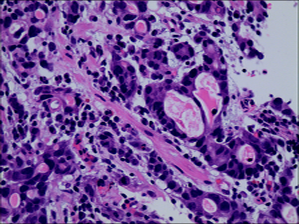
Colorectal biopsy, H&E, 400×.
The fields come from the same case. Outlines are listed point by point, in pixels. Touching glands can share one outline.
Tumor epithelium in the picture above:
(36, 0) (32, 0) (33, 2) (26, 7) (12, 10) (0, 19) (0, 31) (7, 27) (13, 19) (24, 11) (34, 10) (36, 13) (31, 19) (33, 24) (23, 36) (18, 45) (10, 45) (8, 51) (13, 55) (13, 65) (15, 70) (21, 77) (26, 76) (34, 64) (29, 59) (25, 43) (31, 36) (37, 34) (41, 30) (43, 17) (47, 11) (46, 6) (38, 3)
(0, 128) (0, 166) (8, 167) (6, 177) (13, 181) (9, 186) (0, 186) (0, 220) (11, 215) (13, 223) (46, 223) (48, 201) (44, 192) (48, 175) (52, 171) (72, 173) (79, 164) (66, 144) (59, 142) (47, 146) (42, 163) (27, 165) (23, 158) (7, 150)
(8, 96) (8, 118) (13, 126) (14, 137) (23, 138) (27, 130) (25, 123) (27, 112) (16, 101) (15, 95)
(35, 90) (35, 94) (42, 99) (44, 107) (49, 112) (61, 110) (72, 114) (78, 111) (79, 94) (70, 88) (44, 85)
(81, 196) (78, 205) (78, 221) (79, 223) (93, 223) (91, 210) (85, 198)
(113, 51) (110, 69) (119, 82) (116, 86) (112, 86) (108, 82) (107, 77) (104, 74) (104, 70) (101, 68) (98, 78) (100, 88) (103, 91) (108, 92) (112, 100) (121, 99) (126, 106) (129, 107) (131, 104) (132, 95) (135, 92) (140, 91) (140, 86) (136, 84) (134, 69)
(100, 135) (101, 143) (112, 153) (117, 153) (122, 160) (132, 164) (136, 163) (132, 151) (127, 146) (121, 144) (108, 133)
(115, 0) (113, 11) (117, 15) (130, 21) (126, 27) (133, 28) (137, 34) (145, 34) (148, 31) (148, 22) (144, 14) (146, 0)
(152, 38) (148, 41) (148, 45) (142, 50) (142, 57) (147, 60) (147, 67) (152, 76) (159, 76) (165, 72) (167, 68) (167, 61) (161, 52) (160, 40) (158, 38)
(200, 32) (194, 41) (205, 51) (203, 63) (178, 82) (165, 80) (147, 85) (146, 108) (169, 132) (195, 142) (206, 161) (236, 178) (257, 176) (276, 146) (283, 142) (273, 138) (262, 142) (247, 131) (239, 138) (221, 142) (220, 114) (228, 102) (224, 54)
(151, 153) (148, 164) (149, 171) (164, 180) (169, 188) (176, 189) (181, 194) (179, 198) (189, 209) (194, 212) (208, 211) (214, 216) (225, 216) (227, 223) (247, 223) (244, 219) (245, 210) (242, 199) (230, 200) (217, 193) (199, 190) (190, 183) (187, 186) (176, 183) (170, 178) (161, 159) (154, 151)
(171, 47) (171, 50) (176, 57) (188, 58) (192, 55) (192, 48) (186, 42) (178, 43)
(183, 0) (193, 12) (206, 12) (220, 16) (224, 14) (224, 7) (221, 0) (203, 0) (200, 4) (194, 4) (188, 0)
(235, 11) (233, 15) (233, 36) (237, 41) (241, 49) (246, 49) (248, 51) (249, 56) (257, 56) (261, 58) (262, 55) (252, 46) (251, 41) (248, 39) (240, 37) (238, 35) (239, 24) (242, 20) (242, 16) (237, 11)
(248, 0) (247, 1) (247, 11) (252, 13) (252, 16) (254, 19) (262, 20) (266, 15) (266, 13) (264, 11) (265, 7) (264, 1) (263, 0)
(291, 168) (288, 168) (286, 175) (280, 179) (279, 188) (272, 200) (273, 208) (270, 211) (270, 216) (279, 216) (281, 208) (286, 203) (298, 205) (298, 199) (291, 193) (289, 185) (291, 179)
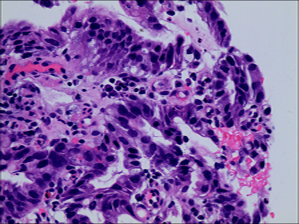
Tumor epithelium in the picture above:
(0, 28) (0, 54) (19, 52) (23, 57) (47, 55) (62, 47) (74, 30) (87, 43) (100, 65) (134, 65) (159, 74) (180, 57) (183, 48) (182, 38) (175, 38) (167, 44) (152, 41) (136, 34) (121, 20) (76, 16) (74, 7) (66, 11) (59, 27) (49, 27) (45, 31) (32, 30) (26, 21)
(28, 81) (15, 90) (9, 91) (5, 88) (0, 92) (0, 132) (11, 140) (23, 140) (40, 132) (35, 123) (28, 118) (32, 99) (39, 91)
(210, 120) (197, 117) (196, 105) (191, 103) (179, 110) (164, 107) (160, 111) (161, 116) (156, 118) (153, 115) (154, 109) (131, 95) (107, 106) (104, 137) (99, 146) (91, 148) (85, 144) (53, 139) (49, 151) (36, 151) (23, 146) (0, 148) (0, 170) (22, 172) (31, 181) (17, 187) (0, 180) (0, 223) (14, 223) (15, 218) (30, 212) (48, 188) (57, 191) (58, 204) (55, 209) (66, 215) (67, 223) (91, 223) (86, 216) (77, 213) (82, 208) (99, 210) (105, 218) (104, 223) (116, 223) (119, 214) (132, 212) (134, 205) (128, 200) (140, 187) (145, 174) (138, 172) (122, 175) (109, 187) (95, 188) (89, 181) (99, 176) (116, 159) (116, 154) (111, 150) (123, 150) (127, 168) (138, 165) (135, 140) (143, 145) (146, 154) (156, 164) (174, 165) (181, 154) (179, 147) (155, 143) (139, 129) (130, 127) (128, 120) (140, 115) (176, 143) (181, 143) (182, 137) (172, 120) (174, 117) (189, 122) (204, 137) (212, 134) (208, 126)
(137, 79) (126, 73) (121, 73) (116, 77) (111, 77) (110, 83) (104, 88) (101, 95) (115, 96) (123, 89) (130, 88) (137, 81)
(119, 0) (125, 12) (141, 26) (160, 28) (160, 24) (147, 0)
(174, 170) (175, 182) (180, 187) (190, 182) (190, 174) (195, 168) (204, 176) (198, 189) (211, 193) (207, 207) (211, 211) (220, 209) (225, 214) (222, 219) (215, 220) (215, 223) (258, 223) (259, 219) (267, 214) (266, 203) (261, 200) (252, 216) (245, 211) (239, 196) (220, 186) (215, 170) (199, 155) (186, 154) (184, 157) (189, 162)
(190, 200) (187, 204) (182, 206) (183, 223) (198, 223) (197, 216) (199, 213) (195, 208) (194, 202)
(197, 0) (198, 13) (206, 22) (210, 33) (219, 42) (227, 46) (230, 35) (222, 18) (213, 6) (212, 0)
(231, 52) (214, 67) (210, 88) (217, 91) (220, 115) (227, 125) (243, 130) (259, 121) (263, 78) (250, 56)
(267, 135) (256, 136) (254, 140) (254, 146) (251, 149) (240, 148) (239, 150) (239, 155) (251, 157) (255, 161) (255, 163) (250, 169) (251, 174) (258, 172) (263, 167) (264, 157) (261, 154) (257, 153) (256, 149) (258, 147) (260, 147) (263, 150) (265, 149) (266, 147) (265, 140) (268, 136)
This is adenocarcinoma.